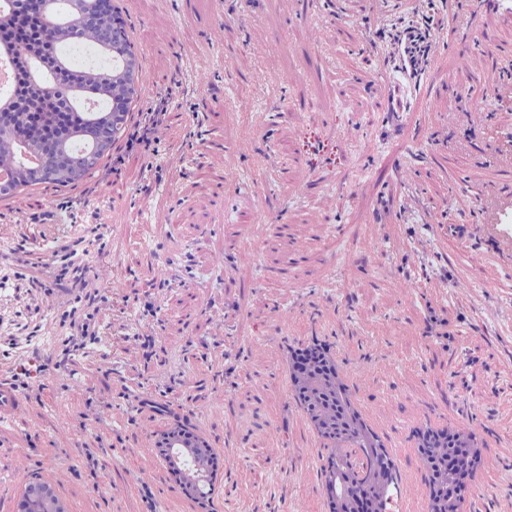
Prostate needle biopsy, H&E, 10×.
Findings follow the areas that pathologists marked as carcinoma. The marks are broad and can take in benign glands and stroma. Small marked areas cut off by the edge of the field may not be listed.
Prostatic adenocarcinoma, Gleason pattern 4 in about 20% of the tissue.